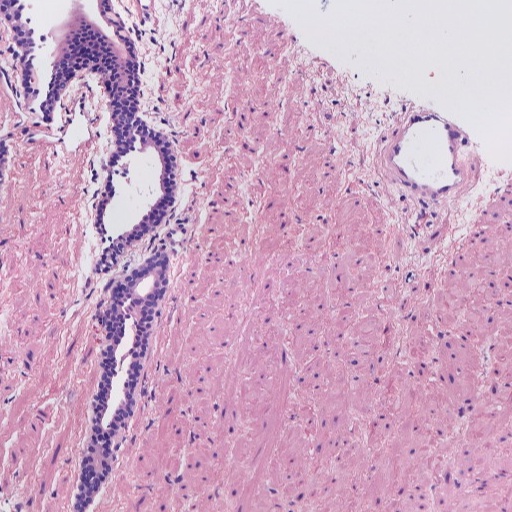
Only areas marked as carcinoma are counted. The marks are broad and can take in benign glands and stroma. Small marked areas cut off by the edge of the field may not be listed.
Prostate needle biopsy, H&E, 10×.
No carcinoma. Benign prostate.